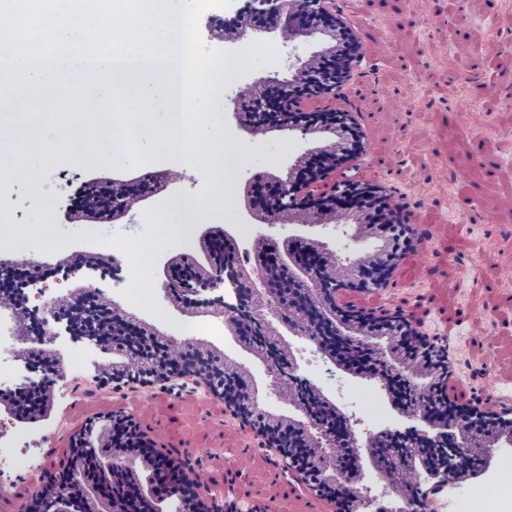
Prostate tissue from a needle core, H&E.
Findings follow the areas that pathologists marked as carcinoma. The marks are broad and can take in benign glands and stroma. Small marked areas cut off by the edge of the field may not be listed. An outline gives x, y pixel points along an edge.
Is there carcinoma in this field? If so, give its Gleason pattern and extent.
No carcinoma. Benign prostate.